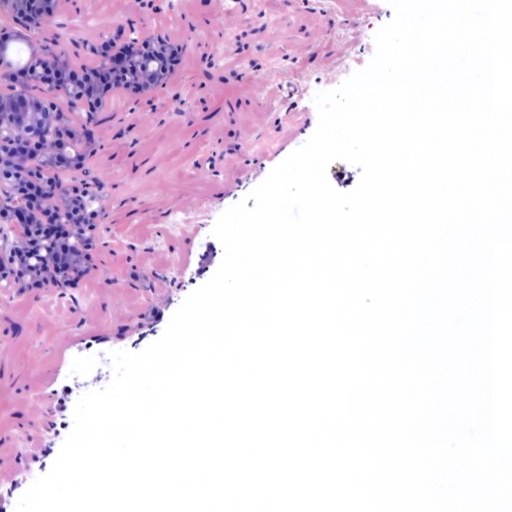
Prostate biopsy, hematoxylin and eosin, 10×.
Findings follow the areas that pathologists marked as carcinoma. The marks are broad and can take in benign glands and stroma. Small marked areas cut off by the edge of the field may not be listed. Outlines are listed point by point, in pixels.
Prostatic adenocarcinoma, Gleason pattern 4 in about 35% of the tissue.
Cribriform pattern: absent.
Pattern 4:
(0, 0) (0, 297) (38, 304) (77, 293) (91, 274) (113, 200) (101, 160) (112, 99) (150, 97) (171, 82) (186, 41) (137, 35) (128, 13) (85, 30) (53, 0)